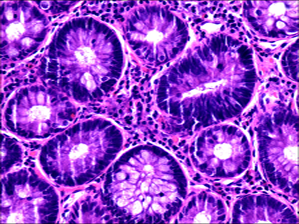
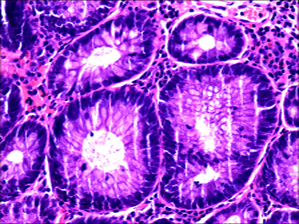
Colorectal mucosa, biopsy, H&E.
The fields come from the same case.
Diagnosis: low-grade dysplasia (intraepithelial neoplasia).